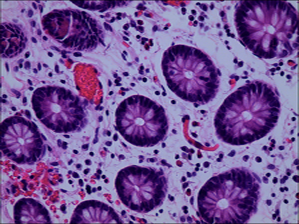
Endoscopic biopsy of the large bowel, hematoxylin and eosin.
Findings: benign colorectal glands without dysplasia.